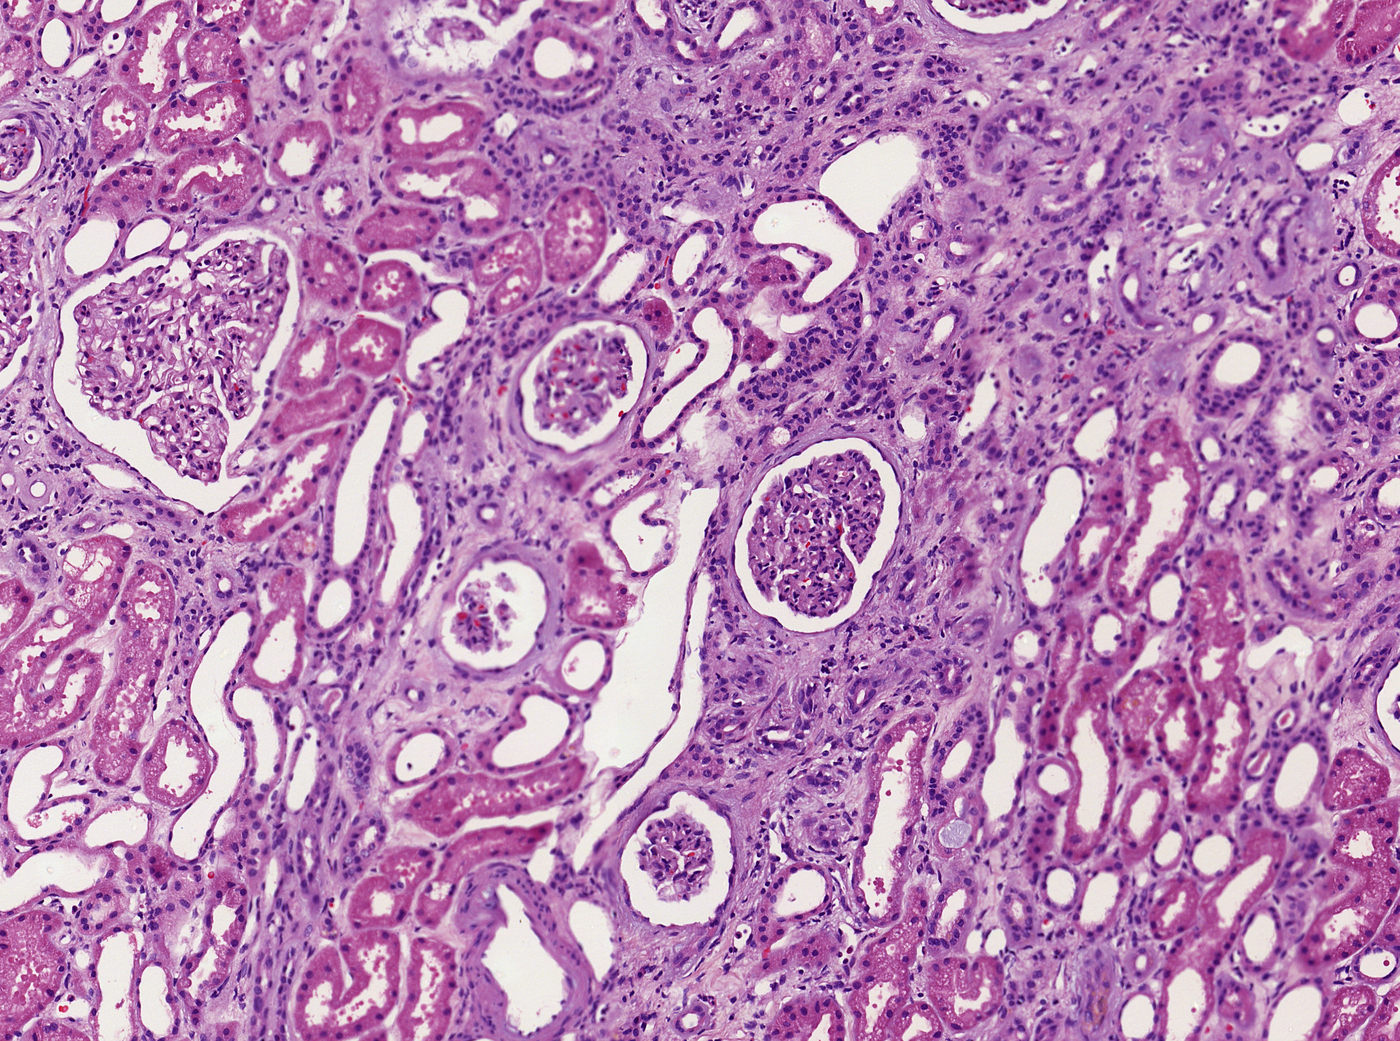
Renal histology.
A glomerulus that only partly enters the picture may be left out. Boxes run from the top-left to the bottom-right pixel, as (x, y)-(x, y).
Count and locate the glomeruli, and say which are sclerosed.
5 glomeruli, none sclerosed.
Normal:
- (0, 212)-(53, 415) (cut by the edge)
- (51, 215)-(310, 519)
- (518, 311)-(653, 455)
- (616, 789)-(737, 932)
- (731, 434)-(911, 641)